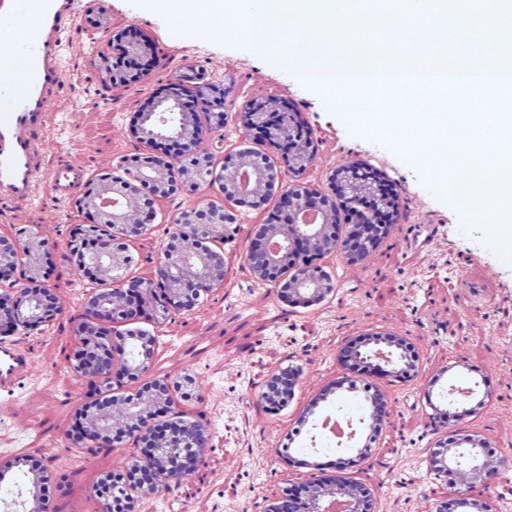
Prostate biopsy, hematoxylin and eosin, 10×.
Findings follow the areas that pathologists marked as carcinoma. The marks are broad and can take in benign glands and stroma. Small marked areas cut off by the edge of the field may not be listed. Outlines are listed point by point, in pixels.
Prostatic adenocarcinoma, Gleason pattern 3 in about 30% and pattern 4 in under 5% of the tissue.
Pattern 3:
(8, 460) (0, 468) (0, 511) (49, 511) (53, 490) (43, 462) (35, 457) (24, 456)
(180, 86) (166, 84) (141, 104) (124, 153) (95, 171) (76, 195) (83, 227) (75, 245) (58, 253) (57, 240) (21, 214) (0, 214) (0, 336) (34, 335) (67, 319) (120, 330) (154, 323) (167, 332) (198, 320) (184, 316) (146, 275) (148, 243) (178, 205) (180, 168) (202, 151) (208, 135) (201, 107)
(240, 146) (216, 162) (214, 167) (216, 191) (226, 206) (234, 208) (241, 214) (251, 211) (260, 213) (273, 204) (276, 197) (277, 182) (274, 168) (276, 168) (272, 160) (265, 158) (250, 146)
(492, 392) (471, 366) (399, 336) (361, 340) (281, 443) (294, 497) (258, 511) (495, 511) (506, 462) (484, 424)
(331, 272) (323, 268) (312, 269) (286, 279) (279, 288) (280, 305) (290, 311) (311, 310) (327, 305) (335, 296) (328, 277)
Pattern 4:
(330, 199) (312, 187) (291, 187) (283, 192) (251, 239) (249, 268) (259, 281) (274, 281) (302, 259) (338, 244) (342, 225)